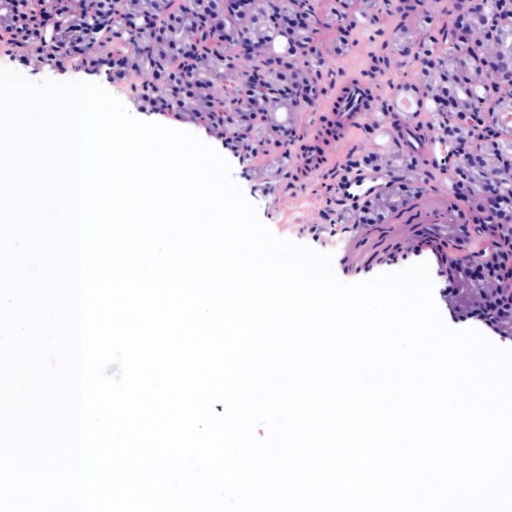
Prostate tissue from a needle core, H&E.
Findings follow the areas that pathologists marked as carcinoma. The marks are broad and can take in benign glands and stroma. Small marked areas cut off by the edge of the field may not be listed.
Prostatic adenocarcinoma, Gleason pattern 4 in about 90% of the tissue.
Cribriform pattern: absent.